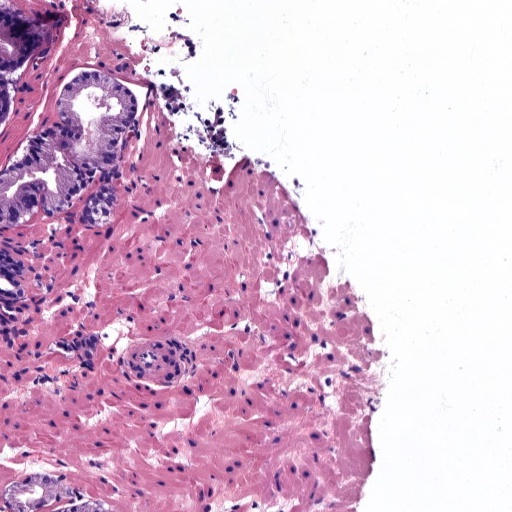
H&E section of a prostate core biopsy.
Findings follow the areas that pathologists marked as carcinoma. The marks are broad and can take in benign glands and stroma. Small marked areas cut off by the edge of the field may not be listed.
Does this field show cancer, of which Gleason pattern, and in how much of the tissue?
Yes: adenocarcinoma, Gleason pattern 3.
Pattern 3 in about 10% of the tissue.